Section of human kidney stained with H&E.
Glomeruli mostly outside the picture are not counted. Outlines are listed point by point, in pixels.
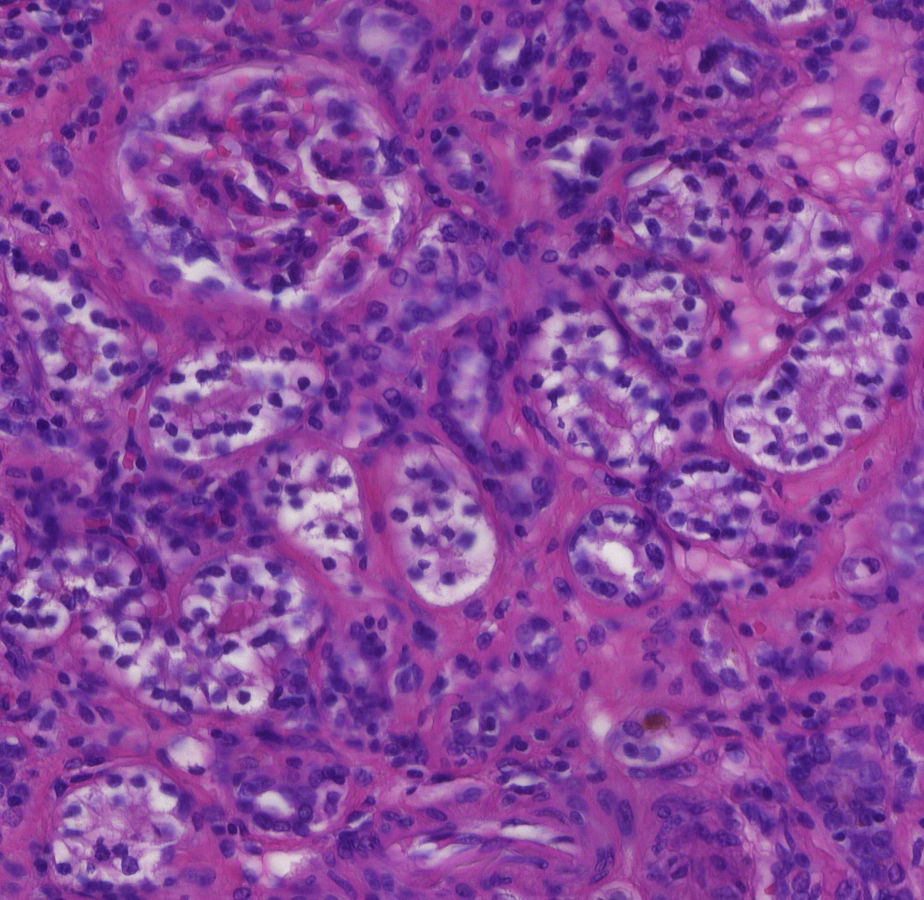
Non-sclerosed glomerulus: 137,105 108,146 108,181 128,227 163,269 256,301 315,305 359,287 396,241 407,197 397,137 330,74 280,63
One non-sclerosed glomerulus.